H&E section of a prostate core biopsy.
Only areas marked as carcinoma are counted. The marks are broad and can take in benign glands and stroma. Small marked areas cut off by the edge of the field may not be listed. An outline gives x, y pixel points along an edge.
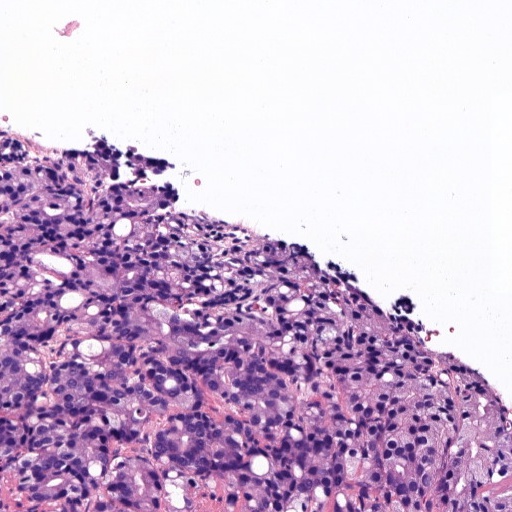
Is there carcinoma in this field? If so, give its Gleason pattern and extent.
Yes: adenocarcinoma, Gleason pattern 4.
Pattern 4 in about 15% of the tissue.
No cribriform glands.
Pattern 4:
0,511 132,511 102,487 110,442 136,441 139,431 131,423 149,418 151,410 197,409 201,389 173,365 93,373 77,360 45,370 37,362 1,356